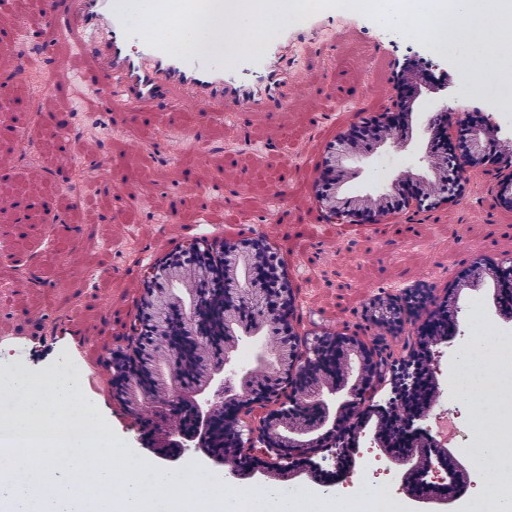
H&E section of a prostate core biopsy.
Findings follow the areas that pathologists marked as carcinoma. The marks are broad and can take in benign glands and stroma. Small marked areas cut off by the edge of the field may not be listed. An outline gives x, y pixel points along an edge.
No carcinoma. Benign prostate.